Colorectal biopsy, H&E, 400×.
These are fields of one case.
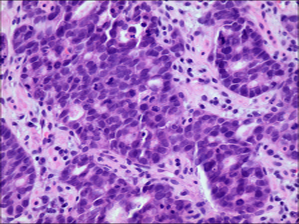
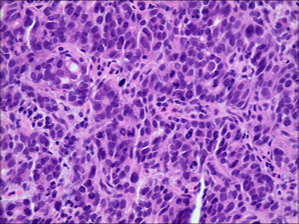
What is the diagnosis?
Colorectal adenocarcinoma.